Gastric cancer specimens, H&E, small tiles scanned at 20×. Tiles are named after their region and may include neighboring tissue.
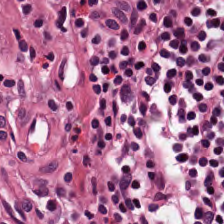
Tissue type: lymphocyte aggregate.
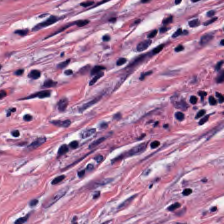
Tissue type: stroma.
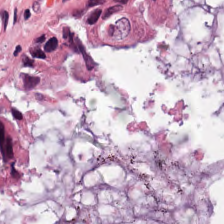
Tissue type: mucin.
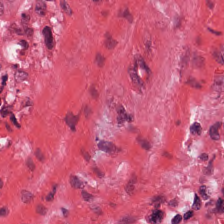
Tissue type: smooth muscle.